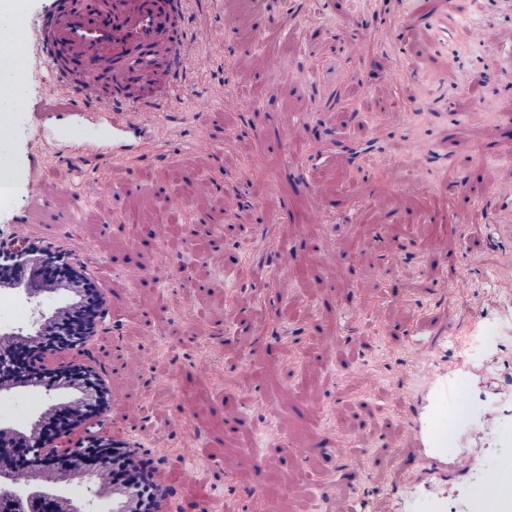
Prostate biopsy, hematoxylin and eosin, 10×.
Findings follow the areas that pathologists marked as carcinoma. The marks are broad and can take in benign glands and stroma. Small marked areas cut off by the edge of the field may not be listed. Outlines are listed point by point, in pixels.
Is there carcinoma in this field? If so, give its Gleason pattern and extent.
No carcinoma. Benign prostate.